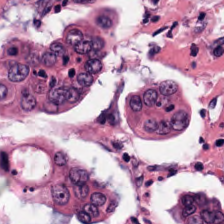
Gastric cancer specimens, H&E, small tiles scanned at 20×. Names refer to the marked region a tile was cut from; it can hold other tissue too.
Tissue class: tumor epithelium.